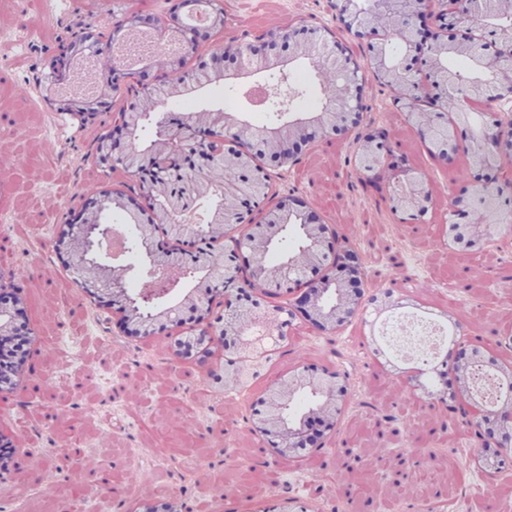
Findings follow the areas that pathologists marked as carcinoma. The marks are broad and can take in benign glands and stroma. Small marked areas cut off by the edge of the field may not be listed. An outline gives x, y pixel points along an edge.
Prostate biopsy, hematoxylin and eosin, 10×.
Adenocarcinoma, Gleason pattern 3 in about 70% of the tissue.
Pattern 3:
(42, 59) (24, 120) (114, 125) (77, 150) (105, 184) (54, 211) (47, 274) (128, 351) (173, 342) (220, 400) (260, 399) (244, 430) (278, 491) (231, 511) (322, 511) (303, 464) (359, 372) (468, 434) (511, 488) (511, 0) (320, 0) (324, 23) (230, 48) (228, 5) (187, 0)